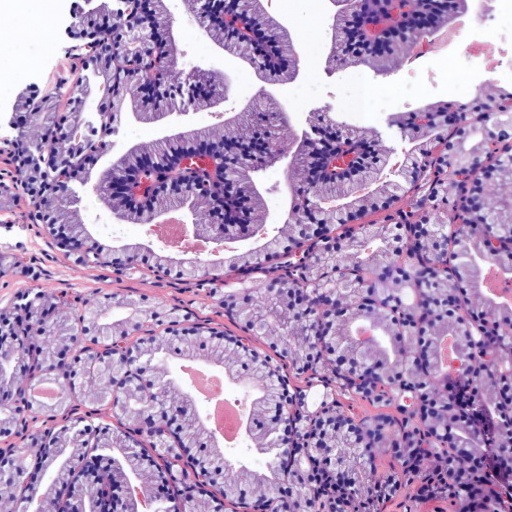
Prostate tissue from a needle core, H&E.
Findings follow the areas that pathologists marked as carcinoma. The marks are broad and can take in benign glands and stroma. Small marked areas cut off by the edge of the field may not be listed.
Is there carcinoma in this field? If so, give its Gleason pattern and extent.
Yes: adenocarcinoma, Gleason pattern 4.
Pattern 4 in about 55% of the tissue.